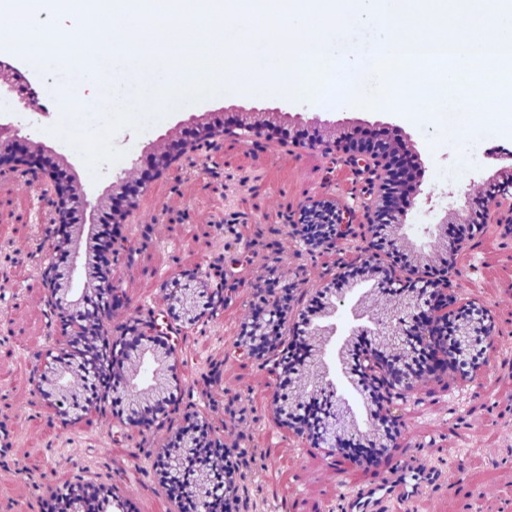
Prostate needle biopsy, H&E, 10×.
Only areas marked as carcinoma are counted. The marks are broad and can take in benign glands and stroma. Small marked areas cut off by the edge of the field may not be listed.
No carcinoma. Benign prostate.